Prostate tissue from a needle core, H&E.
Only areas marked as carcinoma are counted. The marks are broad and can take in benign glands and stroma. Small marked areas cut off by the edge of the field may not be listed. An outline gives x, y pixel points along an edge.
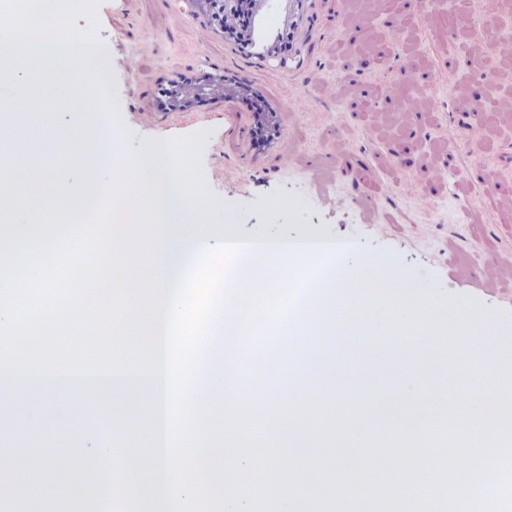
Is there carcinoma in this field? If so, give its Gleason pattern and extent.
Yes: adenocarcinoma, Gleason pattern 4.
Pattern 4 in about 15% of the tissue.
Pattern 4:
181,0 200,25 209,26 231,41 248,64 249,73 235,73 205,59 186,59 156,74 144,93 144,106 152,115 164,119 220,104 239,107 249,123 246,152 251,165 256,166 282,140 285,122 259,91 258,75 270,59 290,48 307,13 309,0 281,0 280,27 269,42 257,40 257,18 271,0